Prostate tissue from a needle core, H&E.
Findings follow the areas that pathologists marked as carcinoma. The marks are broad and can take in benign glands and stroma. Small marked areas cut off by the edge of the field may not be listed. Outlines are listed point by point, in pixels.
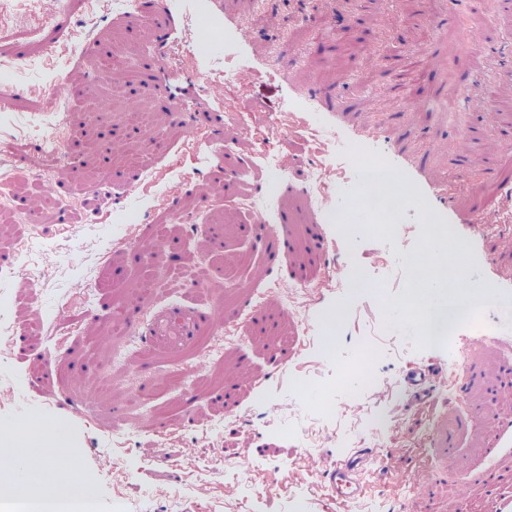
Benign prostatic tissue; no carcinoma.